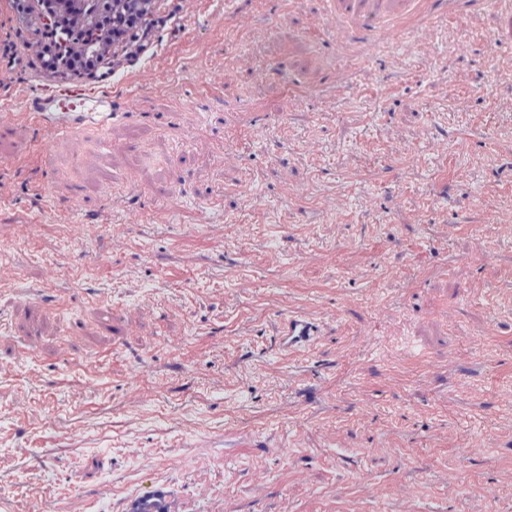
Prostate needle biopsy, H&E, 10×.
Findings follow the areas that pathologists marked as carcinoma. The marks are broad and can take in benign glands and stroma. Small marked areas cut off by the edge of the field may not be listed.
Adenocarcinoma of the prostate, Gleason pattern 4 in under 5% of the tissue.